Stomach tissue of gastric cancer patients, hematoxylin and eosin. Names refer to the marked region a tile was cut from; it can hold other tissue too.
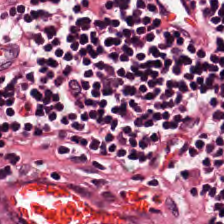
Tissue type: lymphocyte aggregate.